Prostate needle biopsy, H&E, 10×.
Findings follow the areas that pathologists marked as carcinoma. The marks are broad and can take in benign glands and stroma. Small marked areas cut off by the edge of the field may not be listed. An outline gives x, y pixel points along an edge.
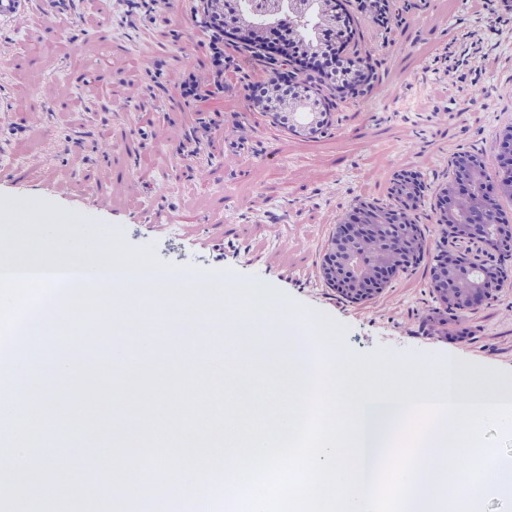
Adenocarcinoma, Gleason pattern 4 in about 20% and pattern 5 in about 10% of the tissue.
Pattern 4:
511,121 482,151 456,151 432,174 395,168 350,200 321,239 327,290 367,308 429,273 422,330 442,342 484,343 511,287
Pattern 5:
190,0 188,2 188,20 196,34 194,41 196,45 201,45 210,57 209,87 205,89 201,75 197,74 194,68 188,67 184,71 178,86 179,100 171,90 171,84 165,77 167,70 170,68 168,59 152,54 150,61 144,62 142,65 142,71 147,81 145,91 150,101 153,101 154,104 162,104 163,108 158,115 148,115 144,124 137,124 135,133 138,141 148,141 155,129 162,123 167,124 172,131 178,130 176,116 179,120 186,121 186,126 173,147 175,162 183,167 183,182 186,186 196,180 195,167 198,164 203,164 203,170 211,171 213,167 224,160 219,154 219,145 215,139 218,133 227,125 230,125 233,132 225,138 223,152 230,157 234,155 237,160 243,161 234,164 234,169 228,174 226,184 246,183 252,177 251,171 246,167 258,166 265,160 269,147 249,129 246,118 234,101 230,84 218,78 227,71 231,71 236,74 236,81 240,84 249,84 253,82 253,76 242,61 225,47 227,39 210,27 197,2